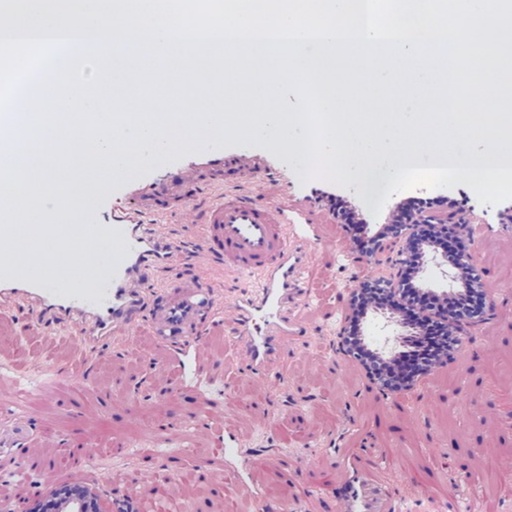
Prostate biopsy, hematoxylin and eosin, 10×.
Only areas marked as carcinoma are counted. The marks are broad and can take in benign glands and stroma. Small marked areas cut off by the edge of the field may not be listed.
No carcinoma. Benign prostate.